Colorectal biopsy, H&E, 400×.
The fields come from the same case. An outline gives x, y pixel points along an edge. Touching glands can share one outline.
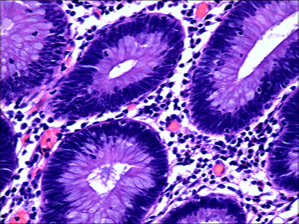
Epithelium in the picture above:
55,0 0,2 0,99 42,84 44,74 52,72 67,24
0,118 0,191 8,184 14,168 15,148 12,141 12,133 9,129 8,123
156,131 125,119 61,142 42,173 43,223 147,221 167,184 168,163
176,23 142,16 106,31 68,75 56,110 100,116 156,88 172,74 183,49
160,222 245,223 245,215 230,199 202,197 170,210
297,0 241,0 211,36 203,67 192,78 192,118 199,128 220,133 241,127 298,75
298,92 282,109 286,127 270,158 271,176 282,188 298,190
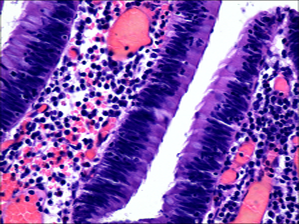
Epithelium in the picture above:
81,0 0,0 0,130 13,127 54,82
298,2 176,0 176,35 134,84 100,162 80,173 74,223 201,223 260,48 284,17 298,69
Impression: low-grade dysplasia (intraepithelial neoplasia).